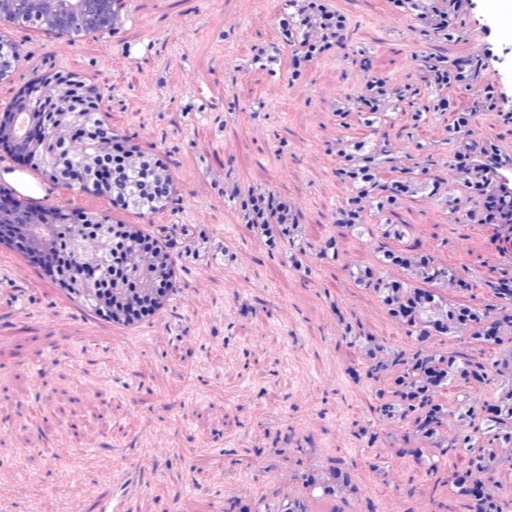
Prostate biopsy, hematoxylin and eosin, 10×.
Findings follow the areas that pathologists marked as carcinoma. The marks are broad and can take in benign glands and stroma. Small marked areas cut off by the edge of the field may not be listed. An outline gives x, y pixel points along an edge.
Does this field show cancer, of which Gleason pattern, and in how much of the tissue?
Yes: prostatic adenocarcinoma, Gleason pattern 5.
Pattern 5 in under 5% of the tissue.
Pattern 5:
328,3 318,3 313,0 285,1 282,5 276,27 280,38 289,49 291,66 289,87 293,87 302,78 304,64 307,60 315,62 334,46 344,48 349,45 349,17
380,285 377,295 387,306 386,315 390,318 395,317 405,324 405,332 410,341 426,343 433,333 451,341 464,338 465,326 459,324 472,317 471,307 426,287 416,287 399,278 390,278